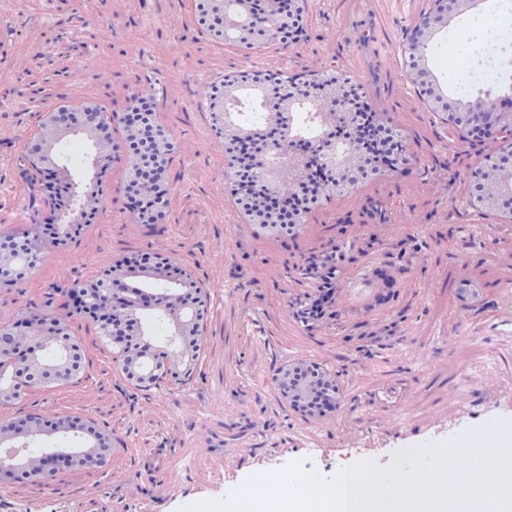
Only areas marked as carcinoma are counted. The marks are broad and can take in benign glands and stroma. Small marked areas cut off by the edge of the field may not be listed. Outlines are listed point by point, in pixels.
H&E section of a prostate core biopsy.
Diagnosis: prostatic adenocarcinoma
Gleason pattern 4: about 65% of the tissue
Cribriform glands are present.
Pattern 4:
(142, 84) (98, 112) (56, 105) (13, 151) (48, 207) (33, 237) (0, 242) (2, 478) (96, 475) (122, 420) (167, 389) (195, 389) (205, 372) (213, 302) (206, 285) (162, 260) (170, 168) (160, 99)
(185, 0) (205, 43) (262, 59) (206, 74) (191, 97) (231, 214) (302, 251) (285, 267) (308, 284) (291, 316) (318, 328) (313, 352) (273, 362) (263, 380) (284, 414) (348, 413) (440, 306) (476, 310) (485, 282) (511, 268) (494, 234) (511, 229) (511, 56) (506, 90) (448, 94) (430, 43) (490, 0)